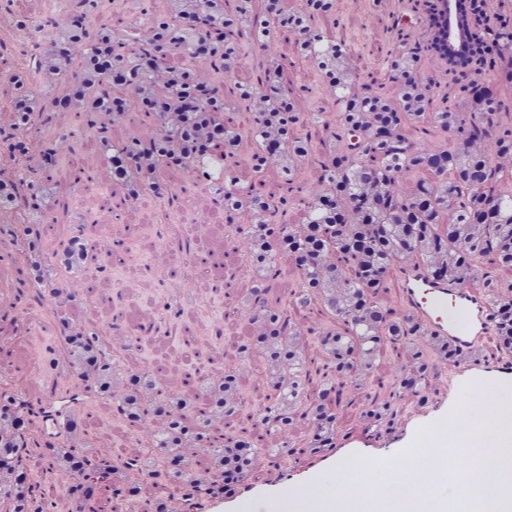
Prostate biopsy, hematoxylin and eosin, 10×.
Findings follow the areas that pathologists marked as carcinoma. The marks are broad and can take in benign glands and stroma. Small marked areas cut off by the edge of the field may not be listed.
Adenocarcinoma of the prostate, Gleason pattern 5 in nearly all of the tissue.